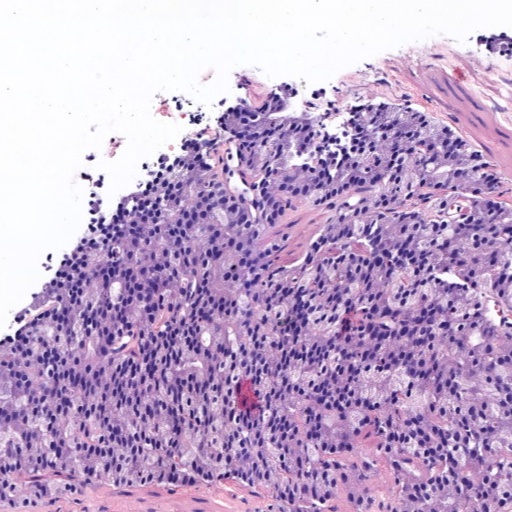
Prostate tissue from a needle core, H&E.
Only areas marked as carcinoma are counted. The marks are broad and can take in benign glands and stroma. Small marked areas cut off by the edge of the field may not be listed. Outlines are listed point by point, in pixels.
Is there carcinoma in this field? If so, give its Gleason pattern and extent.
Yes: adenocarcinoma, Gleason pattern 4.
Pattern 4 in about 85% of the tissue.
Cribriform glands are present.
Pattern 4:
511,200 454,129 390,104 201,140 106,219 0,359 0,503 265,485 263,511 511,511